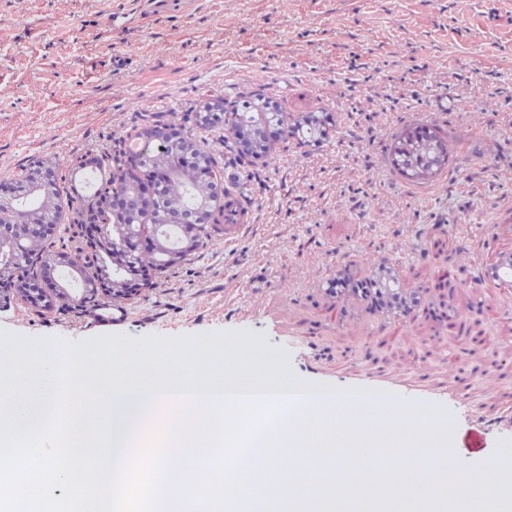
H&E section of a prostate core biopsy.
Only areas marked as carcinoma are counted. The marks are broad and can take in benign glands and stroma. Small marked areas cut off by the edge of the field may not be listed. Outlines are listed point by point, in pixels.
Adenocarcinoma, Gleason pattern 4 in about 35% of the tissue.
No cribriform glands.
Pattern 4:
(343, 89) (284, 70) (66, 141) (2, 148) (0, 312) (125, 323) (248, 231) (283, 248) (265, 221) (267, 194) (338, 119)
(310, 267) (318, 275) (320, 297) (346, 316) (408, 314) (406, 291) (414, 278) (423, 277) (423, 272) (410, 272) (405, 277) (385, 277) (357, 270)
(511, 247) (503, 253) (489, 256) (461, 269) (435, 272) (435, 277) (471, 284) (511, 300)